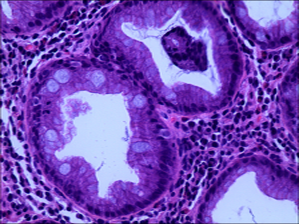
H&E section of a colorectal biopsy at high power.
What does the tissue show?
Serrated adenoma.